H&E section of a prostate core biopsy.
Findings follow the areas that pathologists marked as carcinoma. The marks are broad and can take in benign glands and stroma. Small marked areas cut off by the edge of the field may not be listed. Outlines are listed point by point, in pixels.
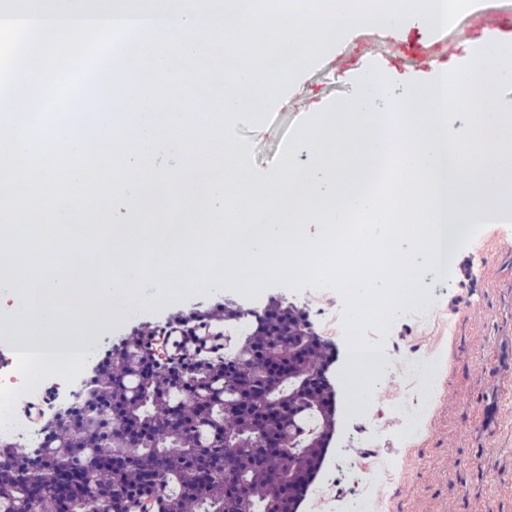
Prostatic adenocarcinoma, Gleason pattern 4 in about 55% of the tissue.
There is a cribriform component.
Pattern 4:
(313, 317) (229, 310) (128, 339) (37, 448) (0, 437) (0, 511) (306, 511) (340, 432)